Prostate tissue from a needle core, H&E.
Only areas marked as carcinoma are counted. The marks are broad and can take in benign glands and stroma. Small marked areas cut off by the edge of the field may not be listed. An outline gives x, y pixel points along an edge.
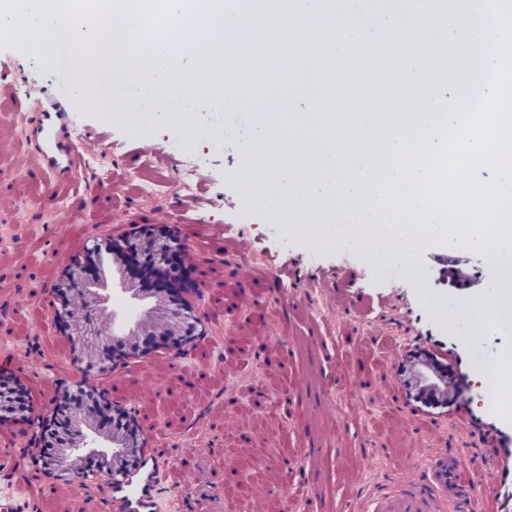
No carcinoma. Benign prostate.